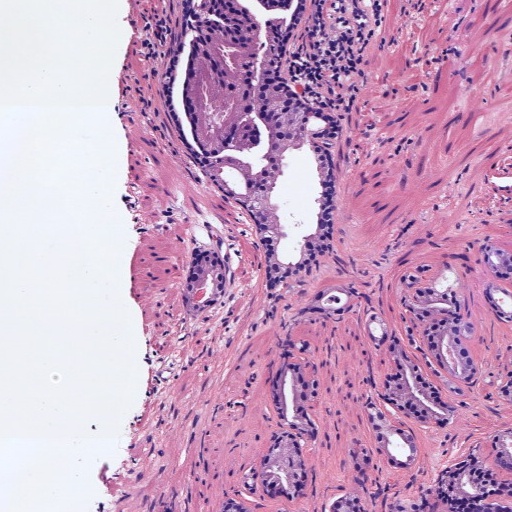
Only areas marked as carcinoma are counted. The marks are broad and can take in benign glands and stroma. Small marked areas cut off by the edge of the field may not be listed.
Prostate tissue from a needle core, H&E.
Diagnosis: adenocarcinoma
Gleason pattern 3: about 30% of the tissue
Gleason pattern 4: about 20% of the tissue